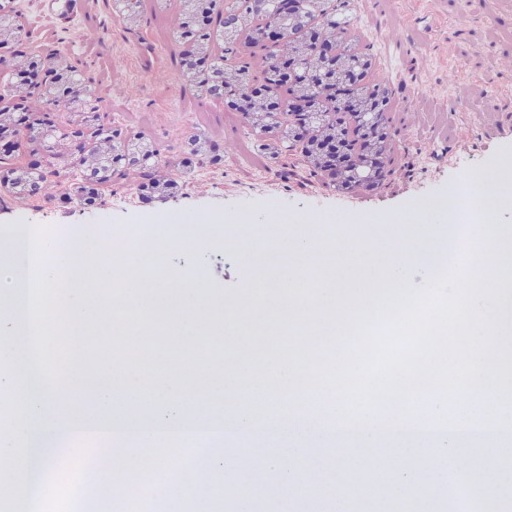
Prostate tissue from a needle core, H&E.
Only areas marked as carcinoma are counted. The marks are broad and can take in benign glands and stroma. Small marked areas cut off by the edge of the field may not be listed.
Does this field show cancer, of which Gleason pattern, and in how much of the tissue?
Yes: prostatic adenocarcinoma, Gleason pattern 4.
Pattern 4 in about 80% of the tissue.